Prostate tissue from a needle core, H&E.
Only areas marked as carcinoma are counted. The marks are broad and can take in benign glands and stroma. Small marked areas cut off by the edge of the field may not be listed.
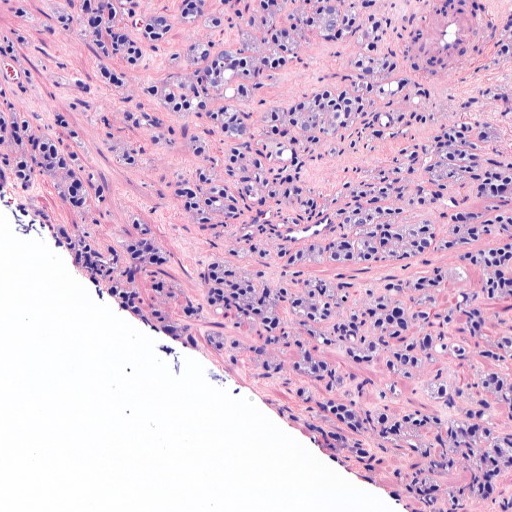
Adenocarcinoma of the prostate, Gleason pattern 5 in about 65% of the tissue.